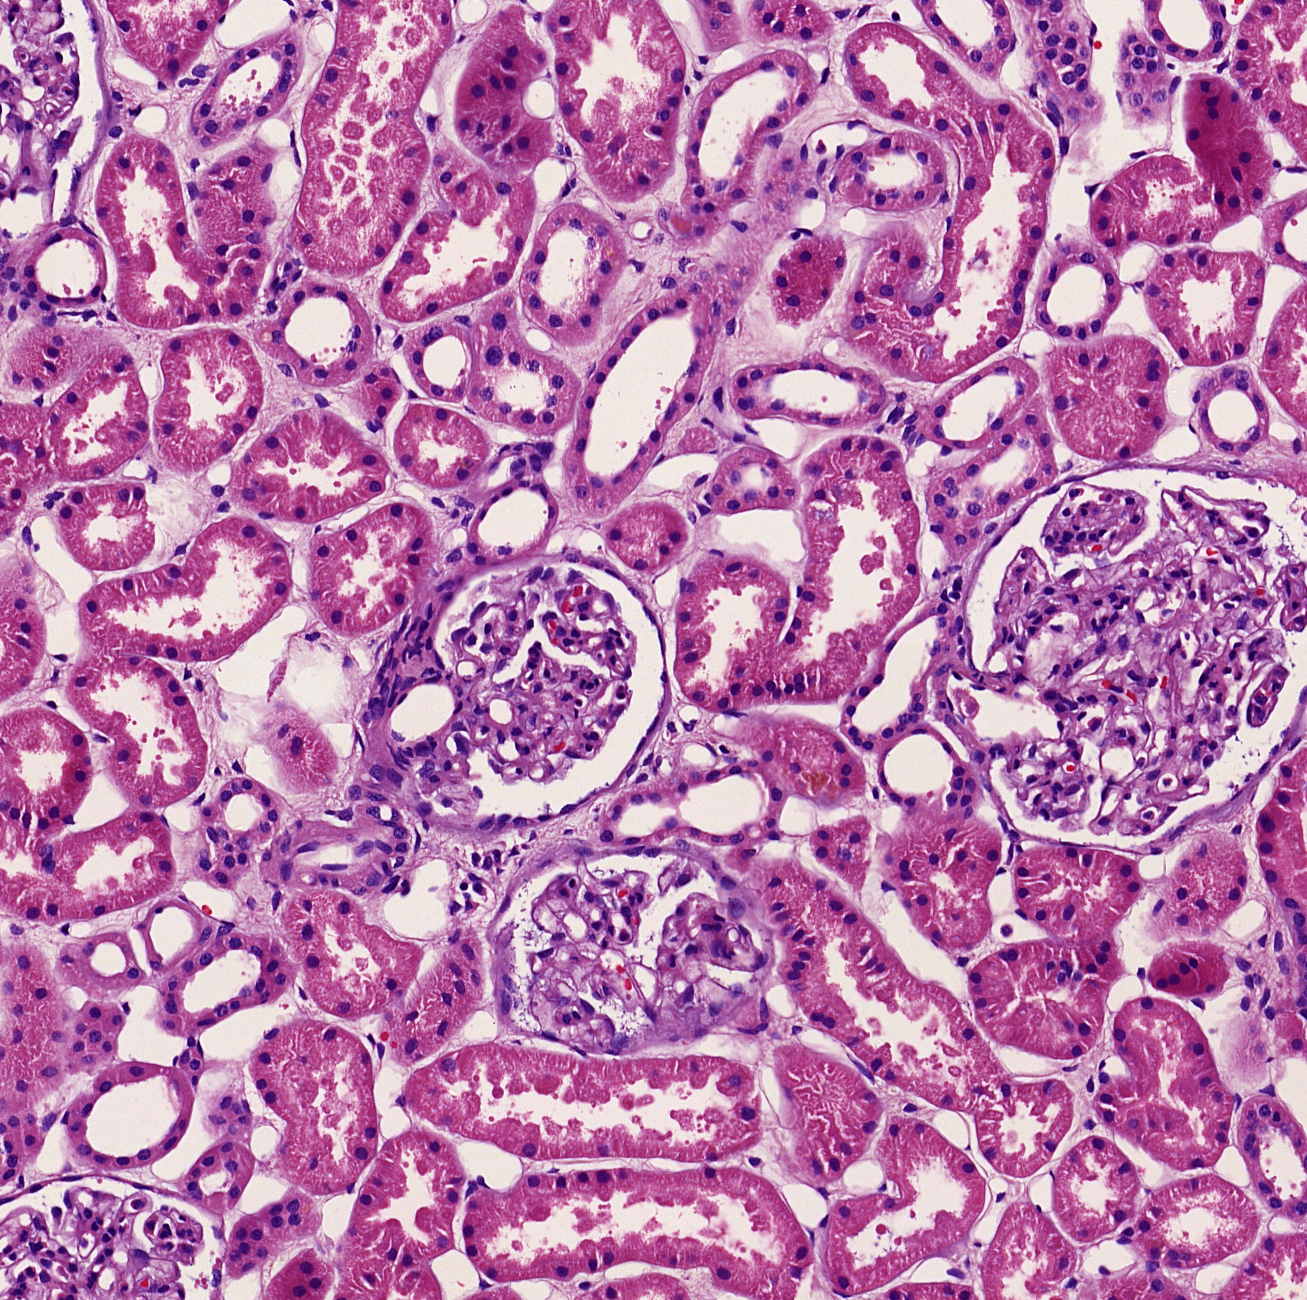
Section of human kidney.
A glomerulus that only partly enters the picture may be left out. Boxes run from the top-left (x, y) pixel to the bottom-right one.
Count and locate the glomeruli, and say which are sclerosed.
5 glomeruli, none sclerosed.
Normal:
- (0, 0) to (119, 273) (cut by the edge)
- (0, 1161) to (212, 1299) (cut by the edge)
- (373, 540) to (665, 829)
- (483, 834) to (768, 1055)
- (944, 438) to (1306, 849) (cut by the edge)